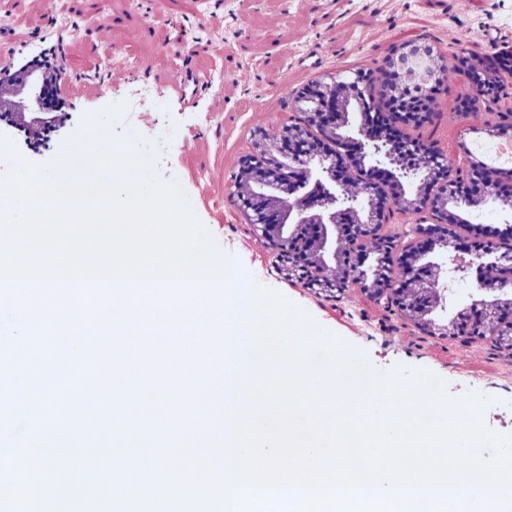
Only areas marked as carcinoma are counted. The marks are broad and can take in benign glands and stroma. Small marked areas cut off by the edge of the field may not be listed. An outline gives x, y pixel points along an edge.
H&E section of a prostate core biopsy.
Benign prostatic tissue; no carcinoma.